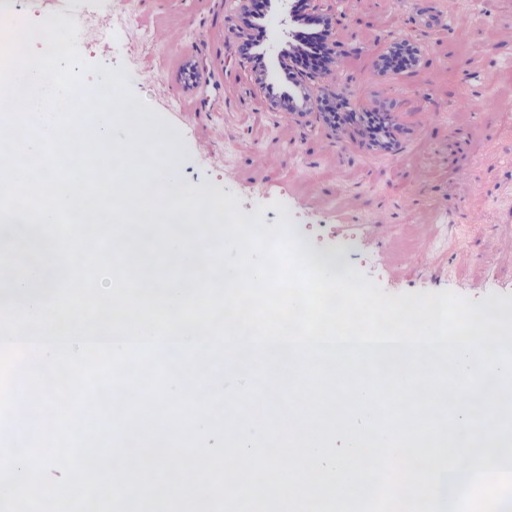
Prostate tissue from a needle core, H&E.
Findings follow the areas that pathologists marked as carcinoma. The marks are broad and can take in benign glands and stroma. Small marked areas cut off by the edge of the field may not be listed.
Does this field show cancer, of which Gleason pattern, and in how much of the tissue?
No carcinoma. Benign prostate.